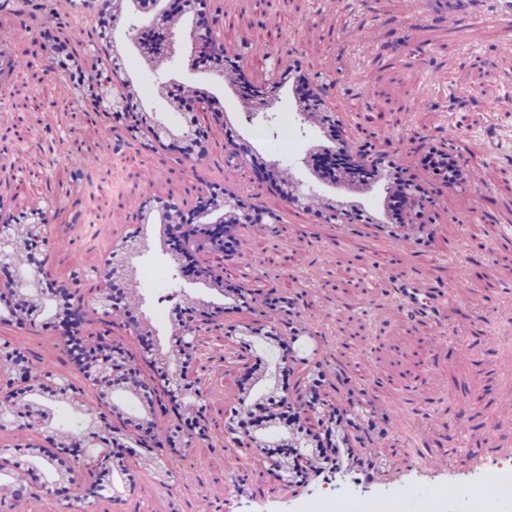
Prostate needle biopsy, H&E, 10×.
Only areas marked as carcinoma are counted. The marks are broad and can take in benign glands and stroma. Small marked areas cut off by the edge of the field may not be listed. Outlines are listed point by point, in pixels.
Adenocarcinoma of the prostate, Gleason pattern 4 in about 30% of the tissue.
Pattern 4:
267,206 198,168 190,202 147,191 111,227 99,260 56,273 49,206 17,207 0,193 0,511 124,507 134,479 156,496 171,493 169,465 189,464 211,420 188,345 200,329 223,337 239,359 238,433 258,486 291,491 346,473 353,455 344,431 309,424 293,403 295,377 315,371 317,344 232,325 260,304 227,293 198,253 227,260 238,236 277,235